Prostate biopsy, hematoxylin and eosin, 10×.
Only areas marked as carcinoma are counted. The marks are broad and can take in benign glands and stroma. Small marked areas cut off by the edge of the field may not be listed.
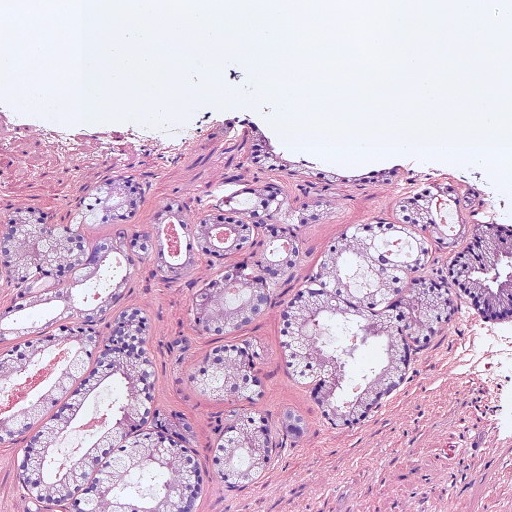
Prostatic adenocarcinoma, Gleason pattern 3 in about 60% of the tissue.